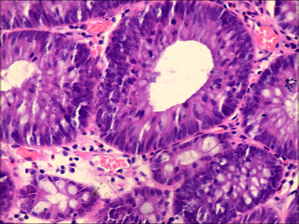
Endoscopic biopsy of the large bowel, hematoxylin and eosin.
This is low-grade dysplasia (intraepithelial neoplasia).